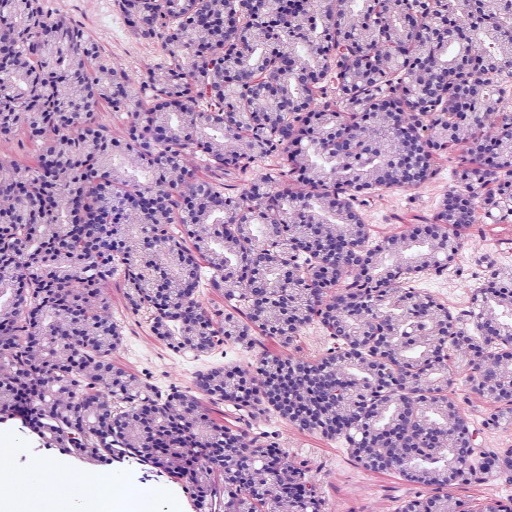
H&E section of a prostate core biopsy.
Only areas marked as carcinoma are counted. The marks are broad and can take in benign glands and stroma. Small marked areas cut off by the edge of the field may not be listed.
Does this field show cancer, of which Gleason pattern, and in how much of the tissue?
Yes: adenocarcinoma, Gleason pattern 4.
Pattern 4 in nearly all of the tissue.
Cribriform pattern: absent.